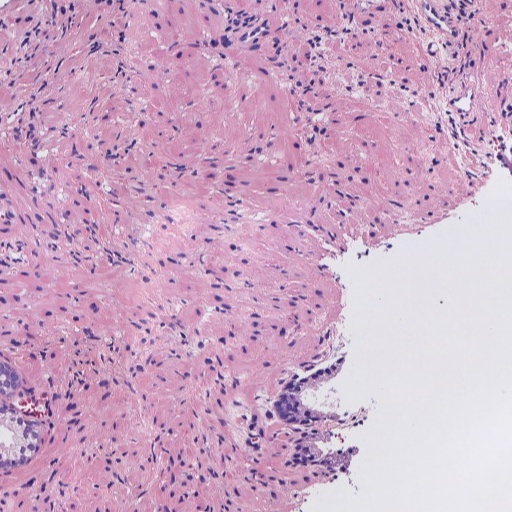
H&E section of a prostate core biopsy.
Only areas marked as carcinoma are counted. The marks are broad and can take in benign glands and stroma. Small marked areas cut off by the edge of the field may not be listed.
Benign prostatic tissue; no carcinoma.